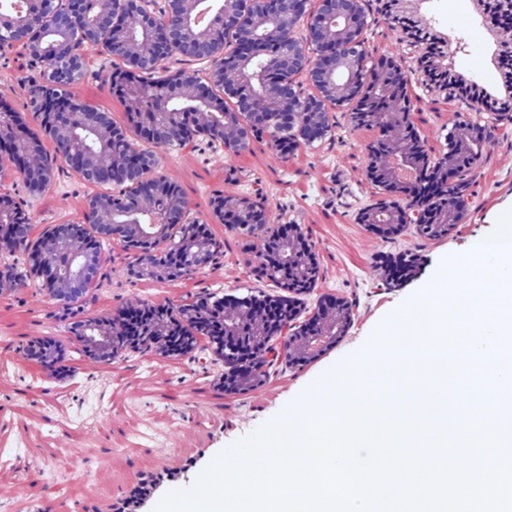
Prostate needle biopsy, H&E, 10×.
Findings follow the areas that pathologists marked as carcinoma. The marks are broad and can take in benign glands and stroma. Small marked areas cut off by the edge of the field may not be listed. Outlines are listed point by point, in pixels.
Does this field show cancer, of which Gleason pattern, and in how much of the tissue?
Yes: prostatic adenocarcinoma, Gleason pattern 3.
Pattern 3 in about 80% of the tissue.
Pattern 3:
(0, 0) (0, 309) (46, 389) (135, 365) (283, 388) (511, 179) (511, 128) (423, 111) (348, 0)